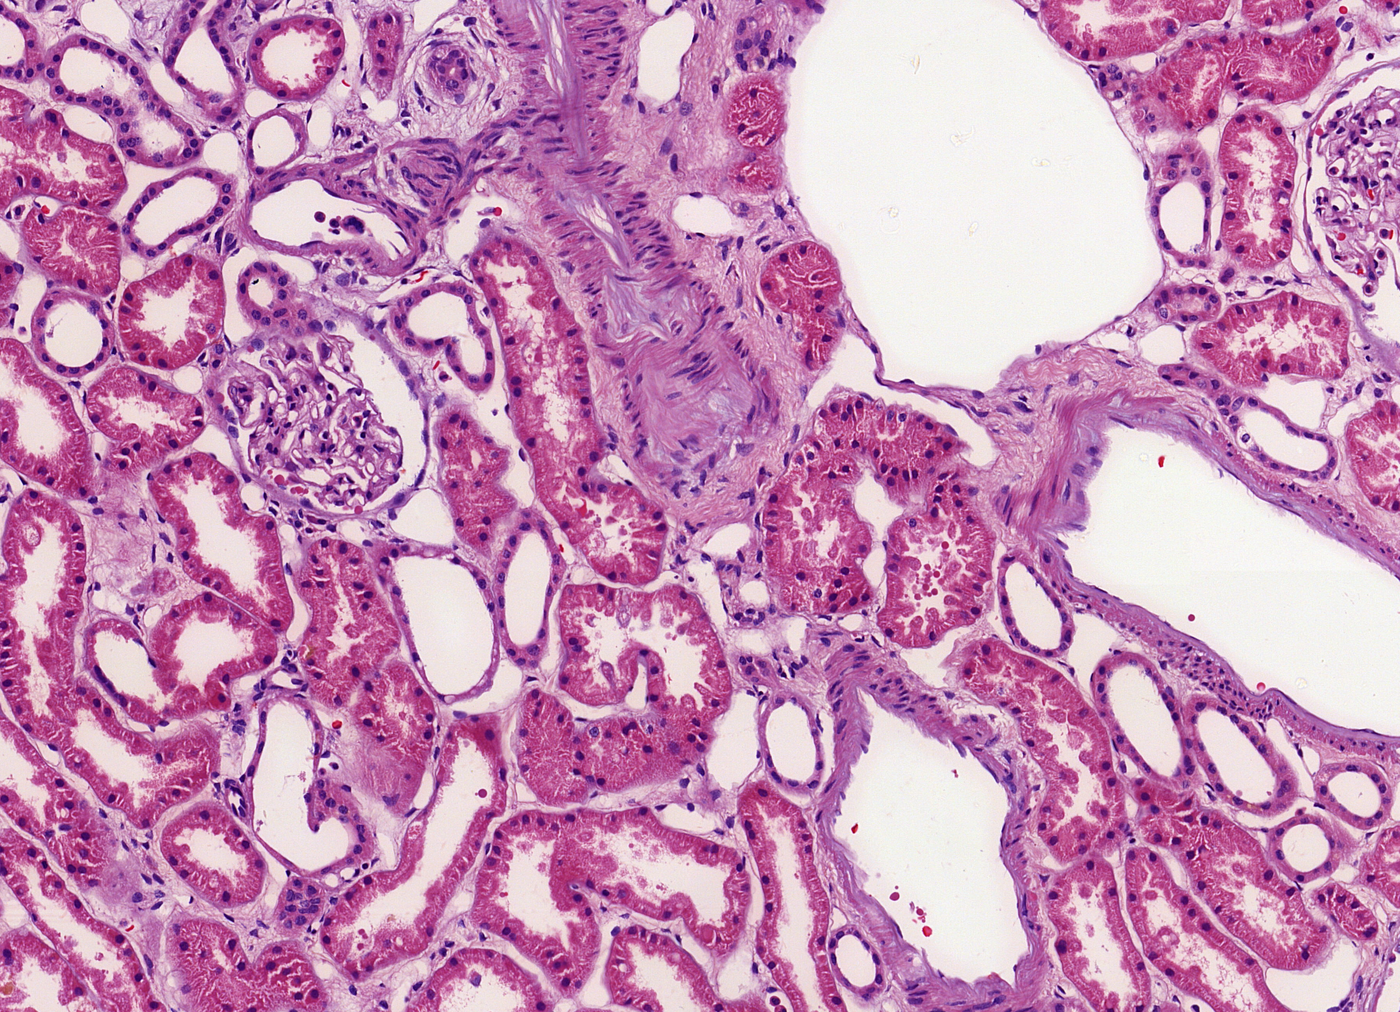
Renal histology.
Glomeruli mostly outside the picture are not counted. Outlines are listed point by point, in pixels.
2 glomeruli, none sclerotic.
Non-sclerosed:
- 302,303 236,345 212,385 219,432 250,486 292,523 345,539 397,522 436,488 450,426 439,377 357,306
- 1379,50 1335,75 1306,116 1293,215 1337,307 1399,365 1399,50 (cut by the edge)